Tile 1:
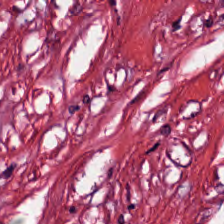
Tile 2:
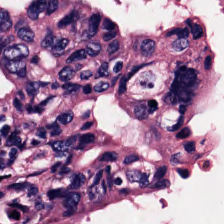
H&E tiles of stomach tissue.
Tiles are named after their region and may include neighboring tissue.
Tile 1: stroma.
Tile 2: tumor epithelium.